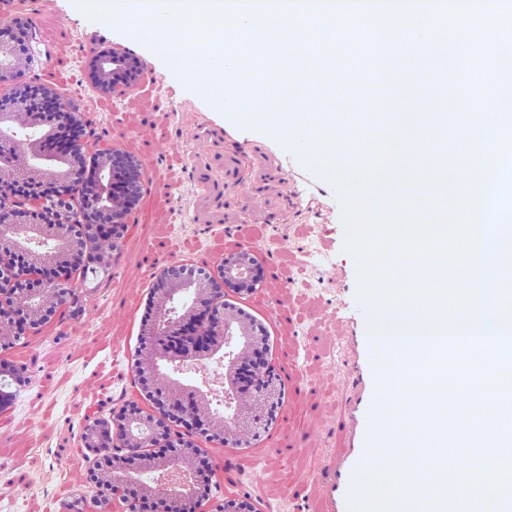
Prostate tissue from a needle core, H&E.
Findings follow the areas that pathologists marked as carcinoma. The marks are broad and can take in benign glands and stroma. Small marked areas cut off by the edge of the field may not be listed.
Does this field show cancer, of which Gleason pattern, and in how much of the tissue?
Yes: adenocarcinoma, Gleason pattern 3.
Pattern 3 in about 70% of the tissue.